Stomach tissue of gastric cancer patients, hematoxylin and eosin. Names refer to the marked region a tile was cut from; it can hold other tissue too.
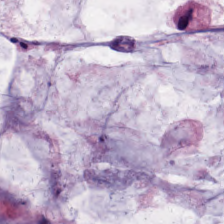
Mucus.
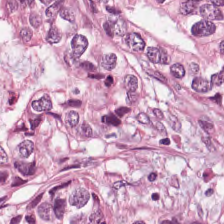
Tumor epithelium.